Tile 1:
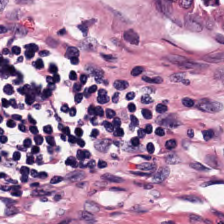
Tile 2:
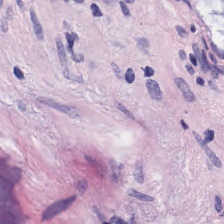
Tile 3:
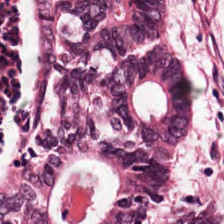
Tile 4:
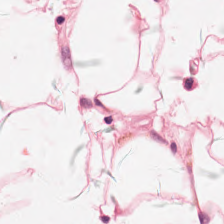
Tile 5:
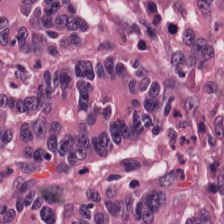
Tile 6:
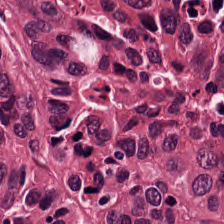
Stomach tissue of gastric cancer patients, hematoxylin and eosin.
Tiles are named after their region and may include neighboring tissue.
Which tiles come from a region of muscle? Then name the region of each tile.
None of them.
Tile 1: lymphocyte aggregate.
Tile 2: stroma.
Tile 3: tumor epithelium.
Tile 4: adipose tissue.
Tile 5: tumor epithelium.
Tile 6: tumor epithelium.